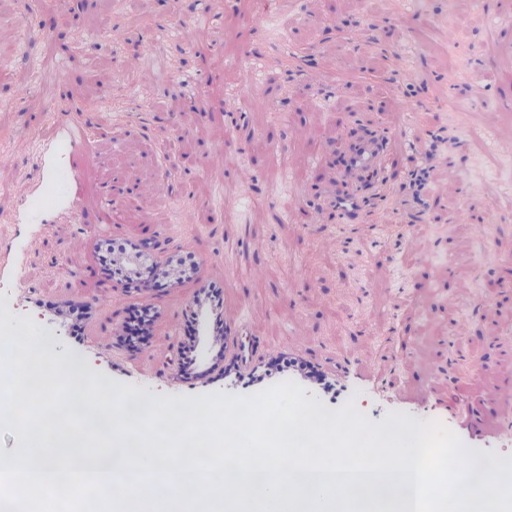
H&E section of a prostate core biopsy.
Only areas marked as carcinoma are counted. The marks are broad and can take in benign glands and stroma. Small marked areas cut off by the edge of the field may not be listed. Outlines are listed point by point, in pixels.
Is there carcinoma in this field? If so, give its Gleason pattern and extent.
Benign prostatic tissue; no carcinoma.